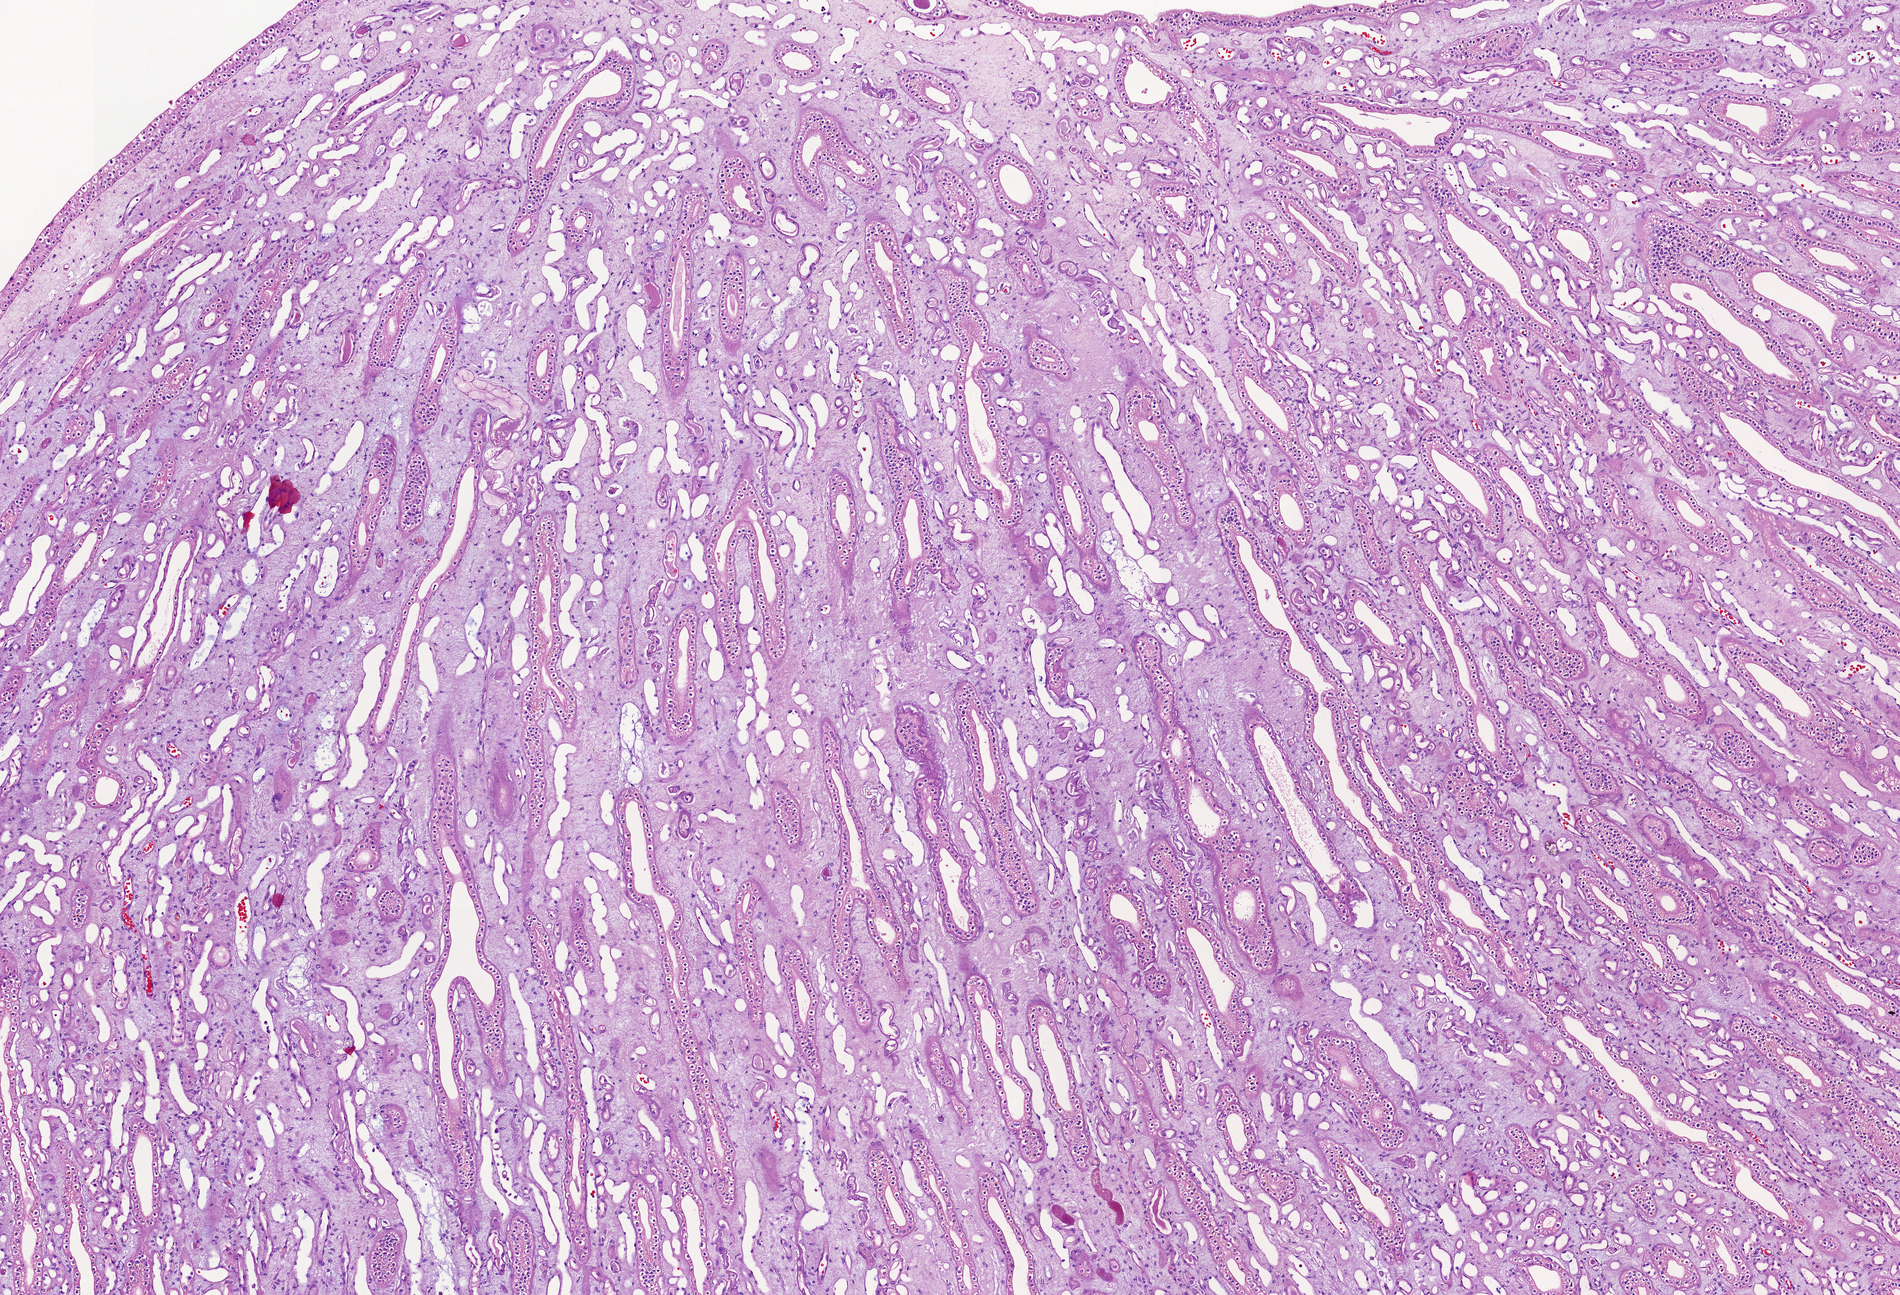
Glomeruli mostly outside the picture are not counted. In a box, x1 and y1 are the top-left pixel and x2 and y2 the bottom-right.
Renal histology.
This field holds no glomerulus.